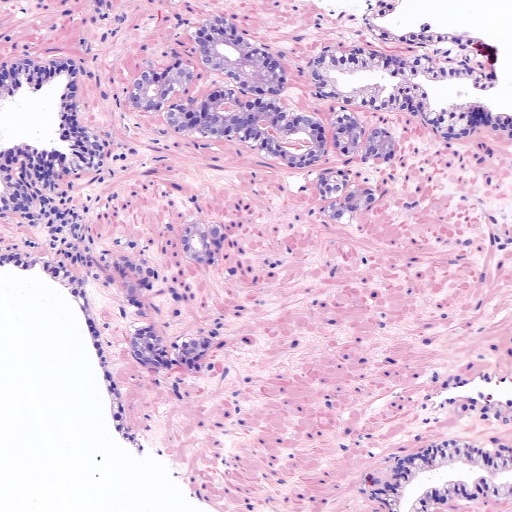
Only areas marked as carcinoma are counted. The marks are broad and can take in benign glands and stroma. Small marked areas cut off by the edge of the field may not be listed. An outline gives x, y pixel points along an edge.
Prostate tissue from a needle core, H&E.
Prostatic adenocarcinoma, Gleason pattern 3 in about 15% of the tissue.
Pattern 3:
(123, 71) (117, 87) (134, 119) (273, 188) (312, 216) (340, 226) (360, 223) (383, 201) (377, 168) (397, 156) (394, 128) (351, 106) (298, 103) (290, 56) (242, 2) (191, 2) (181, 40)